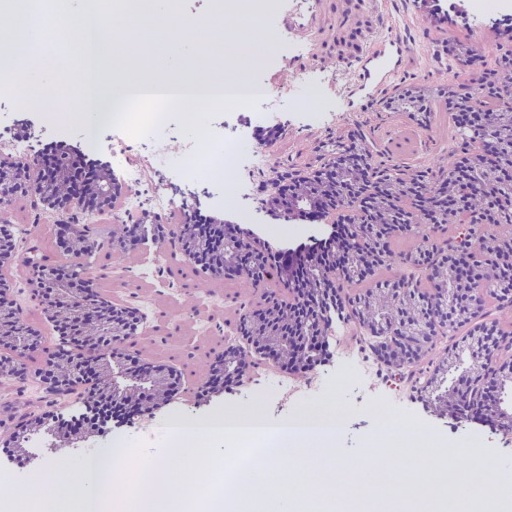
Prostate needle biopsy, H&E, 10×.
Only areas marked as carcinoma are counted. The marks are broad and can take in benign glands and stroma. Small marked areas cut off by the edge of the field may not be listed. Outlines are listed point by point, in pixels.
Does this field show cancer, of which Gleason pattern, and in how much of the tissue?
Yes: adenocarcinoma, Gleason pattern 4.
Pattern 4 in about 70% of the tissue.
Cribriform pattern: absent.
Pattern 4:
511,22 471,11 422,14 422,63 392,83 388,99 445,141 437,156 403,156 384,140 327,140 258,178 274,213 375,220 350,247 307,264 234,218 175,213 159,239 190,282 255,301 234,347 185,366 137,363 127,346 143,336 144,315 98,296 75,264 81,248 105,245 122,199 105,161 61,140 34,145 27,158 0,158 0,461 39,453 35,437 50,452 184,398 239,386 245,368 262,381 289,381 305,361 342,346 390,363 403,392 510,438